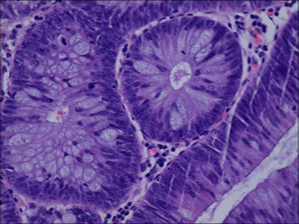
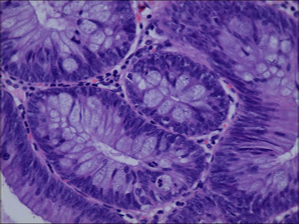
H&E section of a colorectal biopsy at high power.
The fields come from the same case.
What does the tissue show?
High-grade intraepithelial neoplasia.